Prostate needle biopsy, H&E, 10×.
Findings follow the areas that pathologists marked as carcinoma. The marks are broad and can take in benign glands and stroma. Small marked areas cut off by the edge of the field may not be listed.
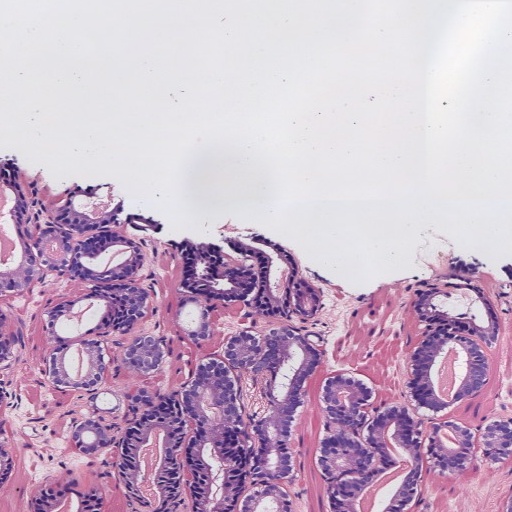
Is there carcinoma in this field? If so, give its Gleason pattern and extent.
Yes: adenocarcinoma of the prostate, Gleason pattern 3.
Pattern 3 in about 90% of the tissue.